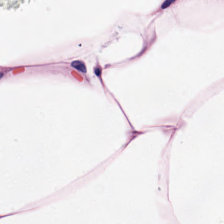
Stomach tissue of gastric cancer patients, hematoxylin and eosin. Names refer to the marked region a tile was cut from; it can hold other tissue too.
Tissue class: adipose tissue.
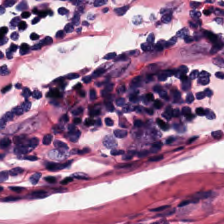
Tissue class: lymphocyte aggregate.
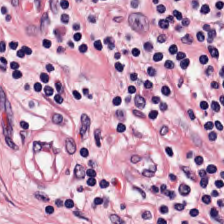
Tissue class: lymphocyte aggregate.
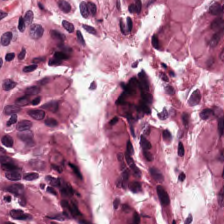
Tissue class: tumor epithelium.